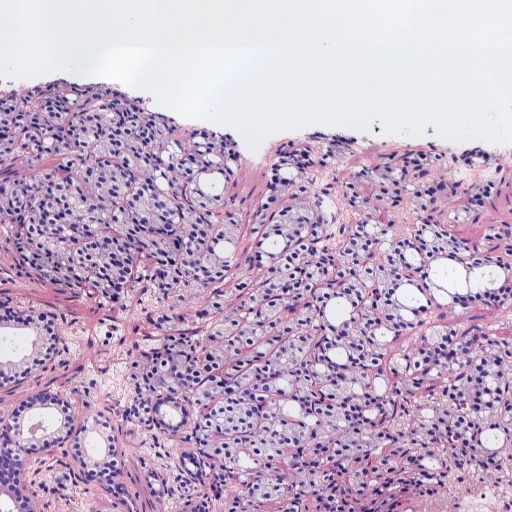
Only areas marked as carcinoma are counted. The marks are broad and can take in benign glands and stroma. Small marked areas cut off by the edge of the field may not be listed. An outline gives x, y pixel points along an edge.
Prostate tissue from a needle core, H&E.
Adenocarcinoma, Gleason pattern 4 in about 85% of the tissue.
Cribriform pattern: absent.
Pattern 4:
(0, 81) (0, 283) (81, 292) (87, 354) (129, 348) (105, 411) (155, 470) (175, 457) (182, 510) (511, 511) (511, 162) (296, 147) (247, 179) (207, 130)